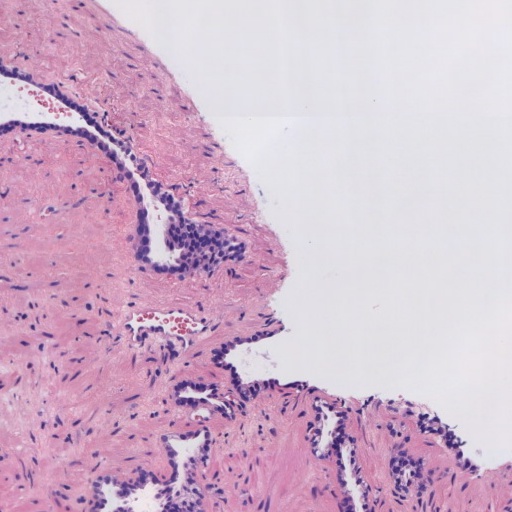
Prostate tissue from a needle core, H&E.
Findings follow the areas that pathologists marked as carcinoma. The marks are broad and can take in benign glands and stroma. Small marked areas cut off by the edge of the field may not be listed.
Benign prostatic tissue; no carcinoma.